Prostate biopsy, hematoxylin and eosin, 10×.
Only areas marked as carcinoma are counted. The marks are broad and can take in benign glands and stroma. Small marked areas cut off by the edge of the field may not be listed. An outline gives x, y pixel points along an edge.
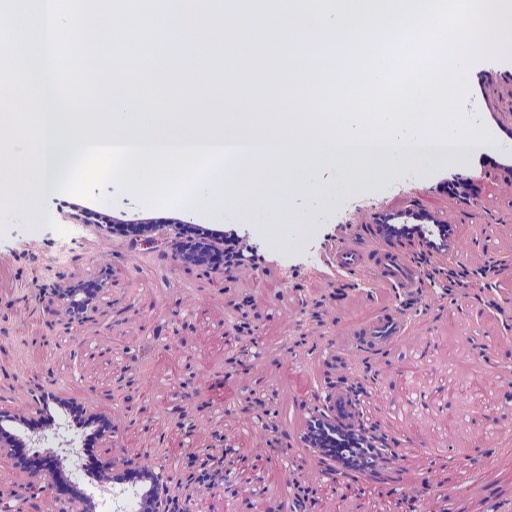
Benign prostatic tissue; no carcinoma.